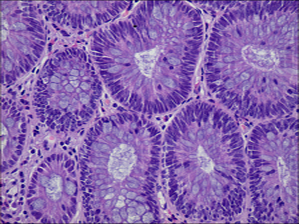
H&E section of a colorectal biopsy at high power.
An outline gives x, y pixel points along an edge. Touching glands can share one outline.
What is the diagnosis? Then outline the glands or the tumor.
Low-grade intraepithelial neoplasia.
Epithelium:
(31, 0) (0, 0) (0, 82) (21, 75) (42, 51) (45, 34) (35, 19)
(1, 98) (0, 170) (3, 170) (17, 160) (21, 150) (20, 144) (24, 139) (23, 117) (15, 107) (15, 104)
(53, 154) (34, 172) (28, 204) (42, 223) (66, 223) (76, 209) (73, 161)
(73, 49) (50, 60) (34, 95) (38, 117) (60, 130) (72, 130) (84, 123) (99, 95) (100, 82) (83, 52)
(47, 11) (54, 20) (73, 27) (95, 26) (113, 16) (130, 0) (47, 0) (50, 4)
(135, 114) (103, 117) (88, 131) (80, 148) (84, 156) (80, 162) (83, 203) (90, 223) (157, 223) (150, 190) (160, 135)
(180, 0) (144, 0) (127, 20) (94, 32) (93, 58) (111, 92) (126, 105) (162, 112) (189, 93) (202, 26)
(191, 104) (166, 130) (162, 177) (169, 179) (170, 196) (186, 215) (228, 220) (240, 211) (244, 194) (242, 140) (220, 109)
(298, 0) (258, 0) (214, 24) (206, 79) (236, 113) (262, 118) (298, 103)
(294, 118) (256, 126) (251, 133) (247, 154) (254, 161) (250, 188) (255, 208) (249, 223) (298, 223) (298, 120)